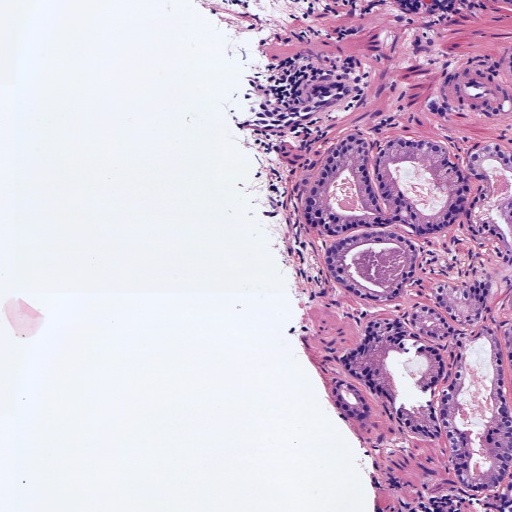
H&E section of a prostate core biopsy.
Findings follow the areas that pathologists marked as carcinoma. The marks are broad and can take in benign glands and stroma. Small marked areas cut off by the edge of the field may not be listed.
Diagnosis: prostatic adenocarcinoma
Gleason pattern 3: about 25% of the tissue